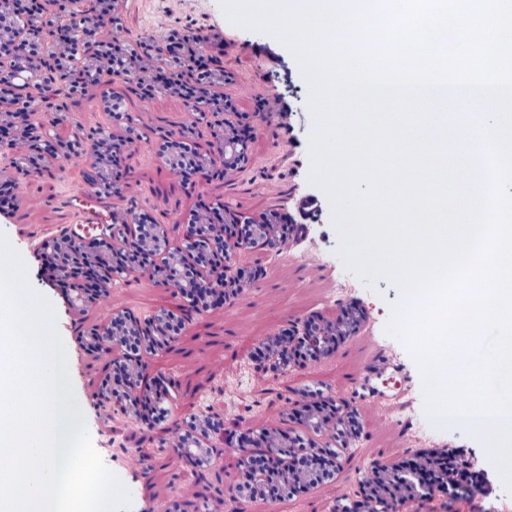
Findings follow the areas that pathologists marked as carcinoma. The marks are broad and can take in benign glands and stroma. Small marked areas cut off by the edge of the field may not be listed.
Prostate biopsy, hematoxylin and eosin, 10×.
Diagnosis: adenocarcinoma of the prostate
Gleason pattern 4: nearly all of the tissue